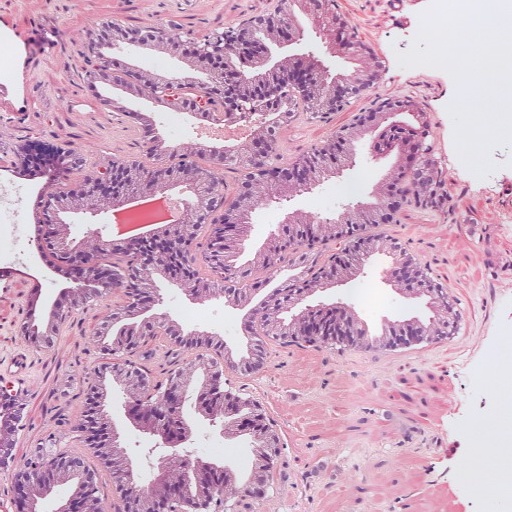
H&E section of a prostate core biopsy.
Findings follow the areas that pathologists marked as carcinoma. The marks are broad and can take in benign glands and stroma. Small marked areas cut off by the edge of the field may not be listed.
Diagnosis: adenocarcinoma
Gleason pattern 3: about 65% of the tissue